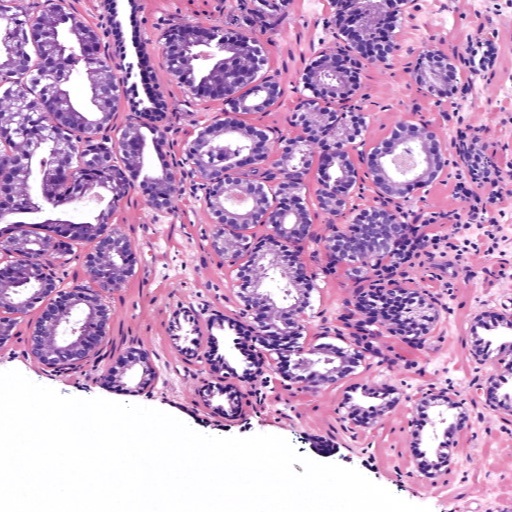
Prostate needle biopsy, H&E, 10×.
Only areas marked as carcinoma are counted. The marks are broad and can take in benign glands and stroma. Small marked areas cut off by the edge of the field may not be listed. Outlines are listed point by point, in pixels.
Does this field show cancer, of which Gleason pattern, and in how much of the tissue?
Yes: adenocarcinoma of the prostate, Gleason pattern 3.
Pattern 3 in about 45% of the tissue.
Pattern 3:
(0, 360) (37, 360) (52, 378) (88, 377) (117, 394) (157, 385) (161, 352) (123, 342) (118, 312) (147, 245) (175, 236) (199, 196) (217, 227) (253, 242) (245, 304) (269, 326) (302, 327) (318, 300) (305, 263) (318, 224) (347, 218) (357, 195) (392, 206) (447, 173) (419, 115) (359, 161) (293, 119) (305, 98) (364, 95) (396, 56) (415, 0) (325, 0) (311, 32) (276, 46) (164, 18) (151, 52) (173, 118) (136, 122) (96, 27) (99, 0) (0, 0)